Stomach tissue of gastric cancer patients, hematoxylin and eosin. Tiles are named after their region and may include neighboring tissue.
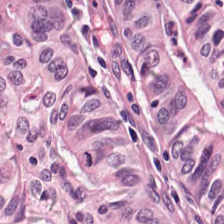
Tissue type: tumor epithelium.
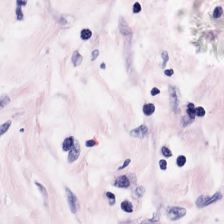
Tissue type: stroma.